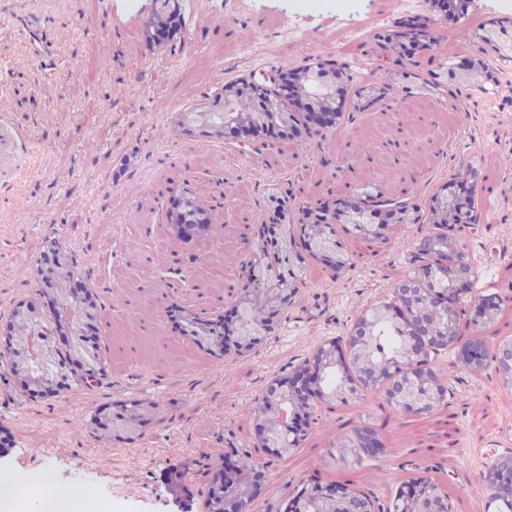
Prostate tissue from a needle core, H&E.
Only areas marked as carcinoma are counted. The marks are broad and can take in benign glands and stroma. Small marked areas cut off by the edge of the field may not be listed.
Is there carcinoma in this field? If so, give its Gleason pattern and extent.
Yes: prostatic adenocarcinoma, Gleason pattern 3.
Pattern 3 in about 70% of the tissue.